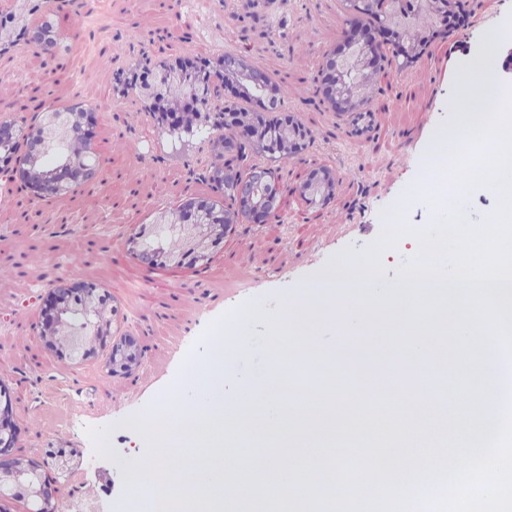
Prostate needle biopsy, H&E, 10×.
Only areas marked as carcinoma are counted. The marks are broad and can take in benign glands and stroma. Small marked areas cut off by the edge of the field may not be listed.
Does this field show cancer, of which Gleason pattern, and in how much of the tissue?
Yes: prostatic adenocarcinoma, Gleason pattern 3.
Pattern 3 in about 60% of the tissue.